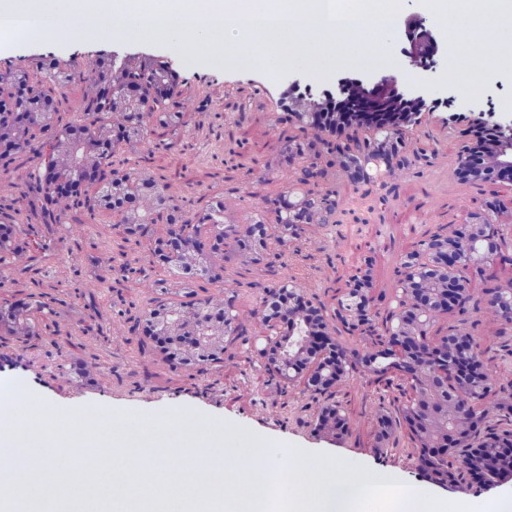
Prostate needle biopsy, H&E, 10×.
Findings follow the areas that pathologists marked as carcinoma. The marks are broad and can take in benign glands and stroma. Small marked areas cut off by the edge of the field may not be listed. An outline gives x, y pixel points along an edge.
Diagnosis: adenocarcinoma
Gleason pattern 4: about 50% of the tissue
Pattern 4:
0,65 0,165 43,150 48,155 40,190 48,208 69,204 92,187 94,220 109,222 116,239 132,247 144,243 158,224 150,264 159,272 195,281 148,286 158,301 138,323 137,337 164,364 186,370 212,362 247,327 276,320 280,329 267,357 267,370 276,379 292,383 302,365 323,352 302,384 316,404 315,445 348,445 353,437 351,414 331,390 346,368 363,374 402,372 413,395 406,408 376,409 374,460 396,456 401,437 439,456 459,451 487,431 462,461 473,485 487,485 510,474 511,377 493,387 485,378 484,361 490,347 511,339 511,244 489,216 472,218 462,233 434,235 400,255 382,306 376,301 378,254 359,261 329,304 301,283 256,291 202,278 212,261 227,268 255,268 278,249 294,253 303,231 330,229 357,192 405,168 444,158 441,146 424,145 402,133 356,129 326,108 292,97 283,104 282,115 296,140 274,158 272,177 262,185 223,189 205,204 182,204 158,165 186,141 175,64 165,58 74,52 43,62